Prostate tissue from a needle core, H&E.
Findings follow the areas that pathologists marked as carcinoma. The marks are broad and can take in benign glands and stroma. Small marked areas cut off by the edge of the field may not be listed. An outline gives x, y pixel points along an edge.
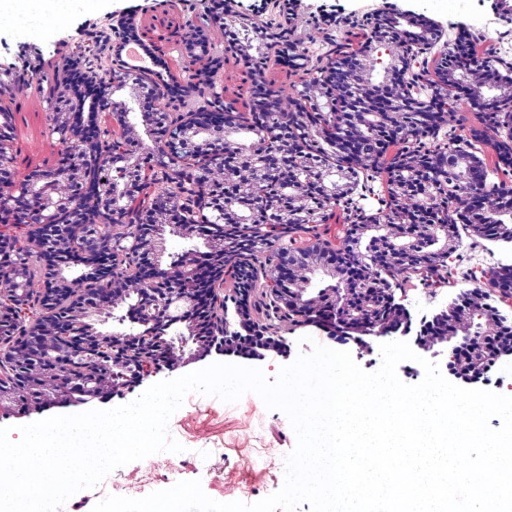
Diagnosis: adenocarcinoma
Gleason pattern 4: about 90% of the tissue
No cribriform glands.
Pattern 4:
(511, 68) (402, 0) (164, 0) (1, 73) (0, 424) (312, 325) (405, 334) (414, 285) (511, 243)